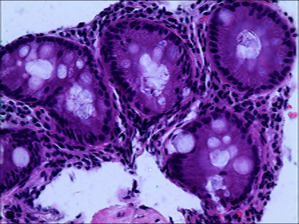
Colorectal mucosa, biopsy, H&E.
The tissue shows benign colorectal glands without dysplasia.